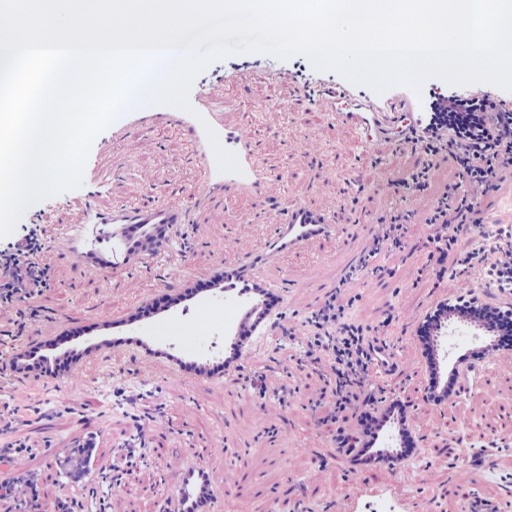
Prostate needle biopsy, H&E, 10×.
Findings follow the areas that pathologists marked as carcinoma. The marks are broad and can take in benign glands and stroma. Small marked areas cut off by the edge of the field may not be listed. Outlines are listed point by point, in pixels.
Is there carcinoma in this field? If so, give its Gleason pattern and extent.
Yes: prostatic adenocarcinoma, Gleason pattern 5.
Pattern 5 in under 5% of the tissue.
Pattern 5:
97,432 90,430 77,436 62,447 47,465 21,472 0,483 0,504 6,500 14,500 22,507 27,507 31,502 40,503 37,480 48,471 57,469 66,480 72,482 88,477 94,465